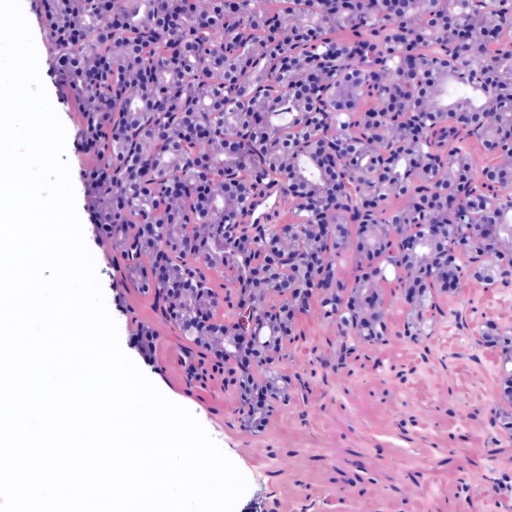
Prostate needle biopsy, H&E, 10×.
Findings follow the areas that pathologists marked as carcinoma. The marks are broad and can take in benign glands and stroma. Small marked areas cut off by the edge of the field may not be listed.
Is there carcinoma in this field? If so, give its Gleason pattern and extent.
Yes: adenocarcinoma of the prostate, Gleason pattern 4.
Pattern 4 in about 80% of the tissue.